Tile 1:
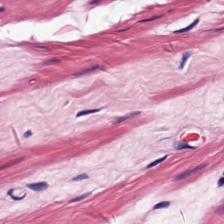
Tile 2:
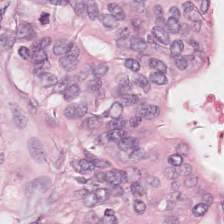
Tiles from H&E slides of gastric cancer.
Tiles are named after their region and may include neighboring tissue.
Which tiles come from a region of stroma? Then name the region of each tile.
None of them.
Tile 1: muscle.
Tile 2: tumor epithelium.